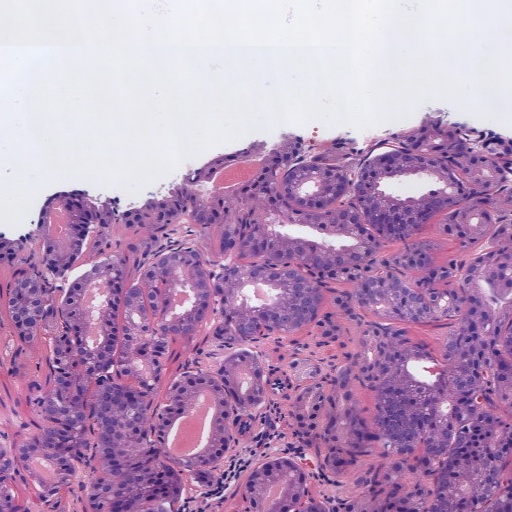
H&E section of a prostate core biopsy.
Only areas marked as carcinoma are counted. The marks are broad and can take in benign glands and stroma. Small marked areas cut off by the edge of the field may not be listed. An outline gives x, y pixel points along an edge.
Diagnosis: adenocarcinoma of the prostate
Gleason pattern 3: nearly all of the tissue
Pattern 3:
511,144 200,162 0,247 0,511 511,511